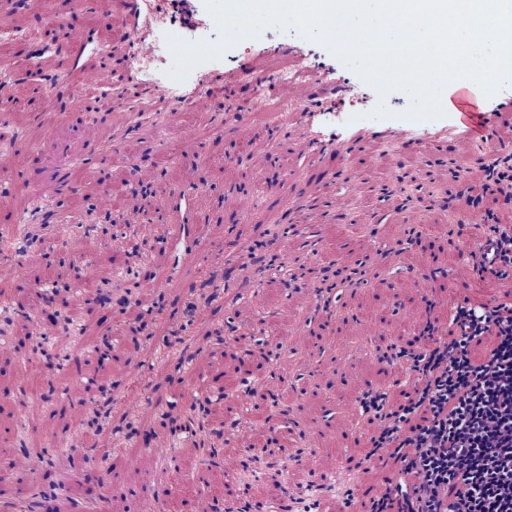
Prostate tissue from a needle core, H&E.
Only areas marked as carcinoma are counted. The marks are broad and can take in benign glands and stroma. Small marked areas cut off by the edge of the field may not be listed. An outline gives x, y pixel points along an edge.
Benign prostatic tissue; no carcinoma.